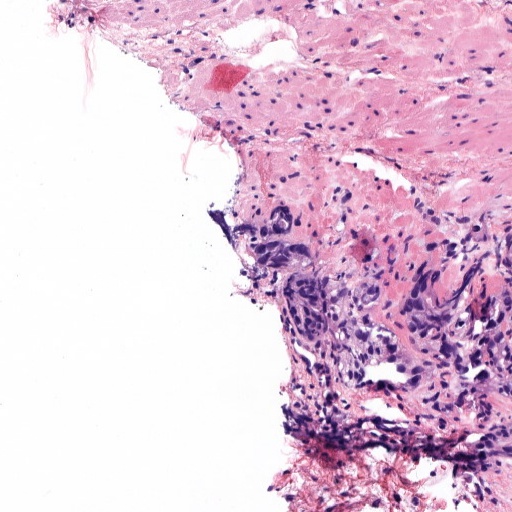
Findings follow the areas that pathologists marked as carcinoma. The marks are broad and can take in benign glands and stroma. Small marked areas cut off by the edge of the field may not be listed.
Prostate tissue from a needle core, H&E.
Adenocarcinoma, Gleason pattern 4 in about 10% of the tissue.